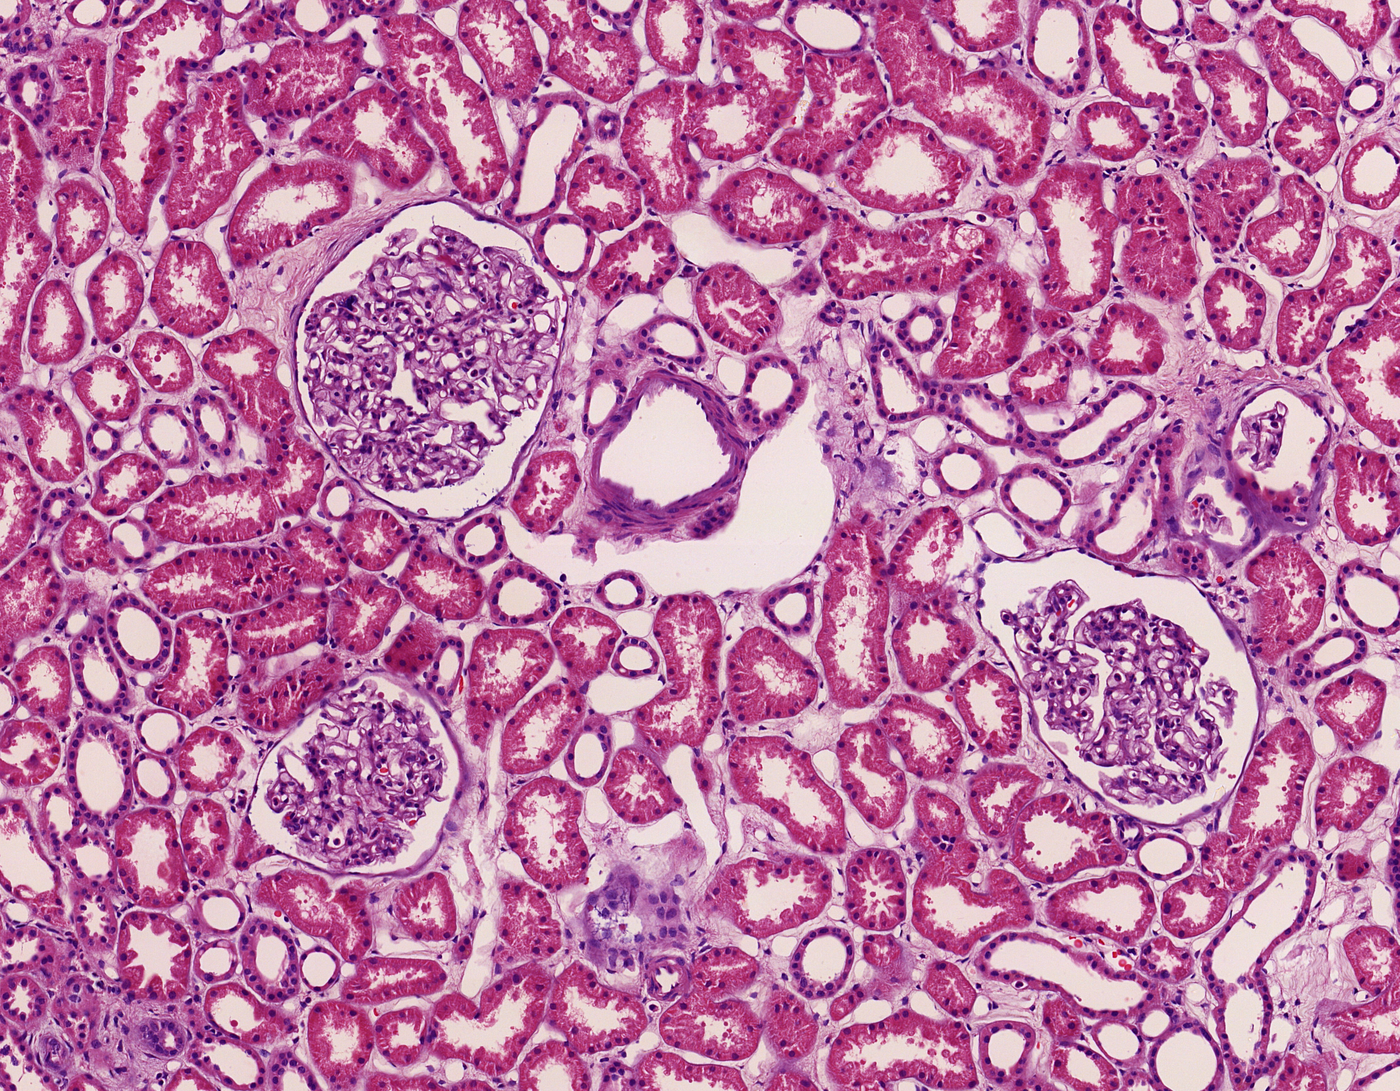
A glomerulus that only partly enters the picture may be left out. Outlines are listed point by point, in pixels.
Renal histology.
Normal glomerulus: 369,663 255,768 257,846 322,883 400,876 450,821 465,744 417,684
Normal glomerulus: 430,190 362,228 306,281 279,353 340,481 408,537 482,520 535,459 564,391 566,314 539,242
Normal glomerulus: 986,549 990,626 1060,768 1120,823 1197,834 1250,779 1278,704 1213,562 1064,537
3 glomeruli, none sclerosed.